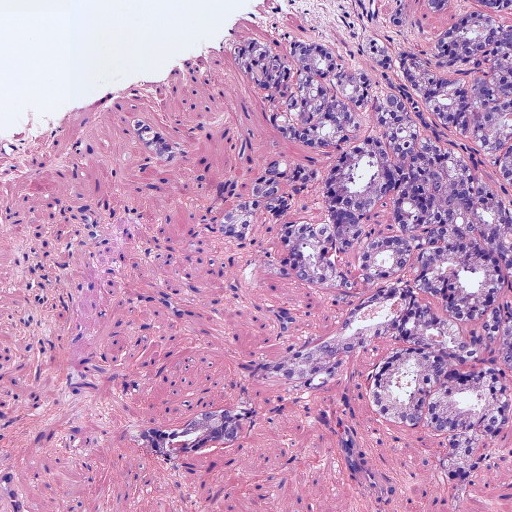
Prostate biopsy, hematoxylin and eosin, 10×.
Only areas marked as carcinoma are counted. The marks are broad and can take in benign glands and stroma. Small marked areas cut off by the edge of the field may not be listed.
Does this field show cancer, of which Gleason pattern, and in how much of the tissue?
Yes: adenocarcinoma of the prostate, Gleason pattern 3.
Pattern 3 in about 45% of the tissue.